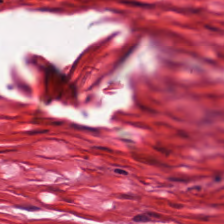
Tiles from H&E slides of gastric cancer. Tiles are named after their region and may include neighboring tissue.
Tissue class: muscle.
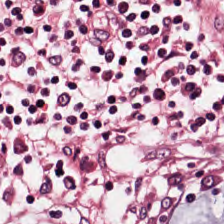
Tissue class: lymphocyte aggregate.
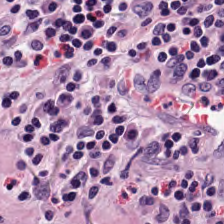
Tissue class: lymphocyte aggregate.
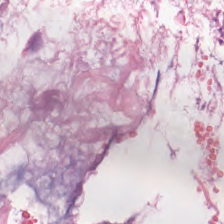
Tissue class: mucus.
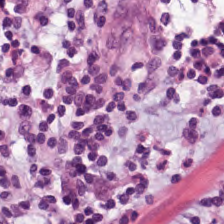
Tissue class: lymphocyte aggregate.
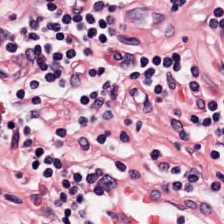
Tissue class: lymphocyte aggregate.